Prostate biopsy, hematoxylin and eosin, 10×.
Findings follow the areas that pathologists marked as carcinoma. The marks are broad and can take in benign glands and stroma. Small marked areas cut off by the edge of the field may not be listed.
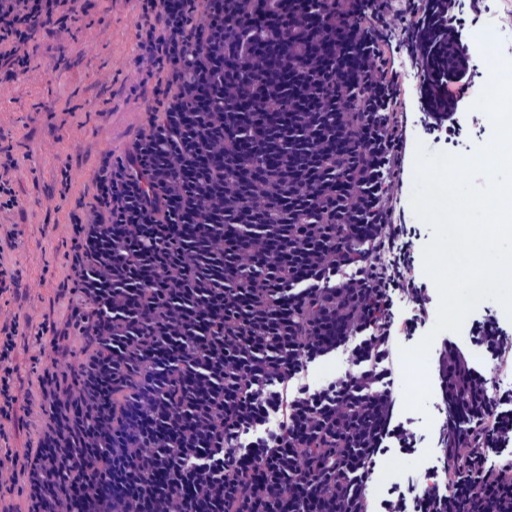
Diagnosis: adenocarcinoma of the prostate
Gleason pattern 5: under 5% of the tissue